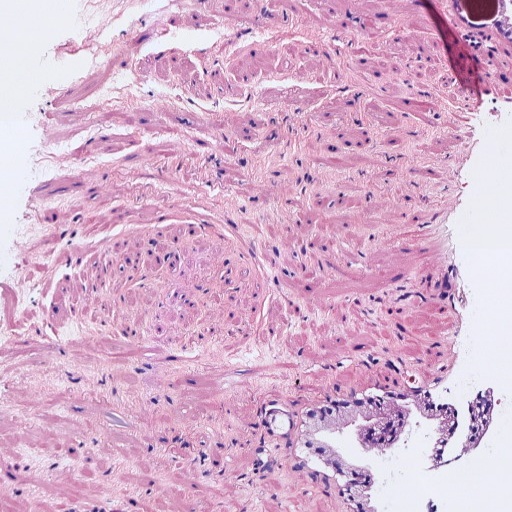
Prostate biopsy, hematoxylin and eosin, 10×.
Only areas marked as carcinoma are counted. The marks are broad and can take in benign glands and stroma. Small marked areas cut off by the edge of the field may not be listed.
No carcinoma. Benign prostate.